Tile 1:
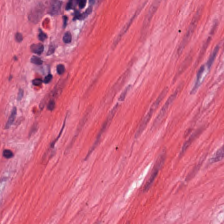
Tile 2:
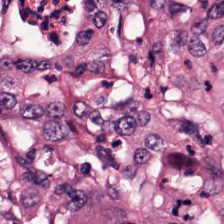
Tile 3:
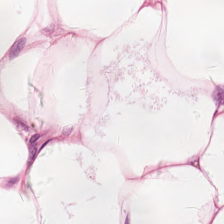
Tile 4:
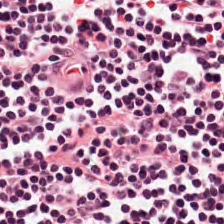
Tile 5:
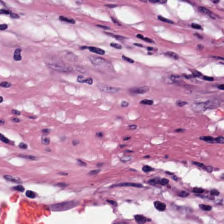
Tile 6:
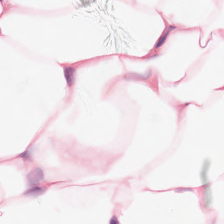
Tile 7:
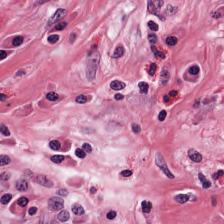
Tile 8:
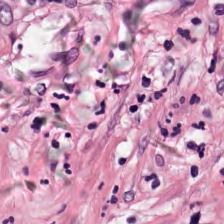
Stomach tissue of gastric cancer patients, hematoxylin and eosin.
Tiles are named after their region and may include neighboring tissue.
Tile 1: muscle.
Tile 2: tumor epithelium.
Tile 3: adipose tissue.
Tile 4: lymphocyte aggregate.
Tile 5: stroma.
Tile 6: adipose tissue.
Tile 7: stroma.
Tile 8: stroma.